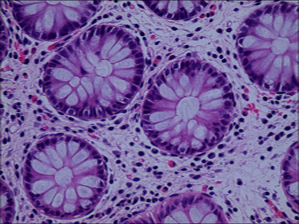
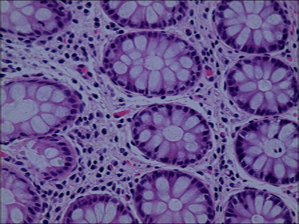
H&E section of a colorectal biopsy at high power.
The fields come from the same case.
Findings: bland colorectal crypts without dysplasia.